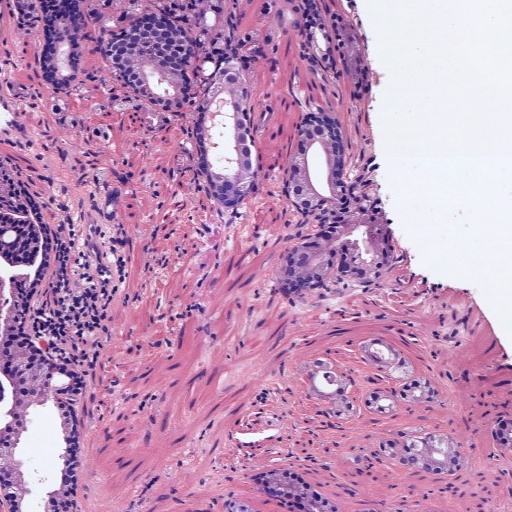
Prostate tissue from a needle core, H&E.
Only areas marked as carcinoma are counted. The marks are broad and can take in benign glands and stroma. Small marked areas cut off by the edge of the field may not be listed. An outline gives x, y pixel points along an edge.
Diagnosis: prostatic adenocarcinoma
Gleason pattern 4: about 10% of the tissue
Gleason pattern 3: under 5% of the tissue
Pattern 4:
0,157 0,511 25,511 34,491 20,456 33,409 53,409 60,434 57,484 43,494 41,511 76,511 86,484 82,413 91,385 45,349 48,305 63,285 64,264 43,201
Pattern 3:
184,508 184,511 387,511 345,493 315,473 304,472 268,455 247,459 230,468